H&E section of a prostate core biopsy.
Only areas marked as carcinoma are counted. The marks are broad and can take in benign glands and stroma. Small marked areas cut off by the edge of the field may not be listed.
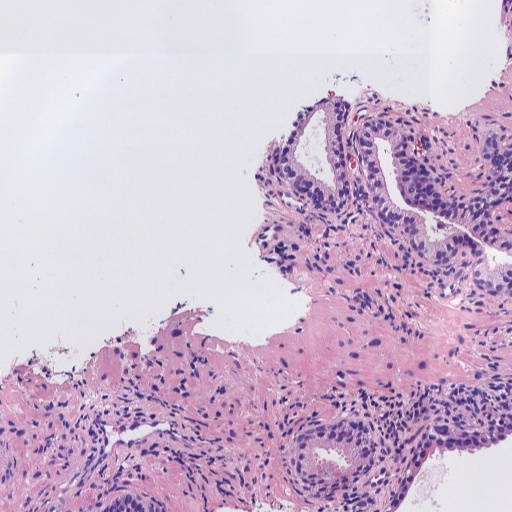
No carcinoma. Benign prostate.